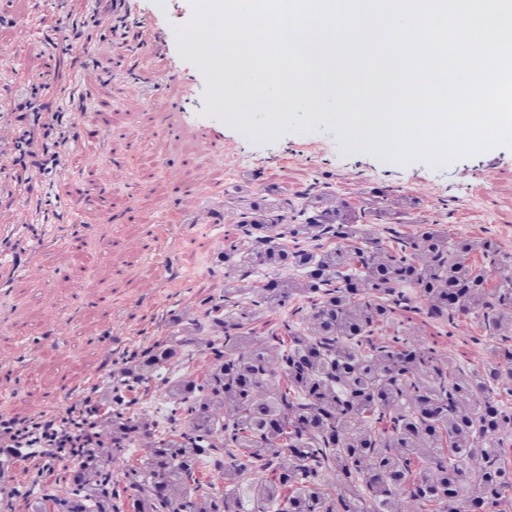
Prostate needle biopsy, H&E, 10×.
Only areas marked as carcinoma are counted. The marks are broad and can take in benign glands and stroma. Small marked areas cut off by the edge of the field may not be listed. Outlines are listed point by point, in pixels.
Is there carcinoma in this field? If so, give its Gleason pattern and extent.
Yes: prostatic adenocarcinoma, Gleason pattern 5.
Pattern 5 in about 85% of the tissue.
Pattern 5:
0,43 0,511 511,511 511,248 229,223 122,52